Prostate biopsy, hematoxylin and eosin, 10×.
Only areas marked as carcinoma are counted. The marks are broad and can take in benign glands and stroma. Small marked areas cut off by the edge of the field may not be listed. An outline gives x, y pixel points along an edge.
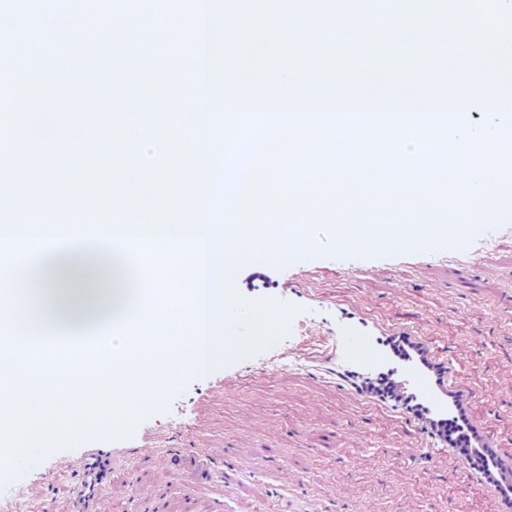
No carcinoma. Benign prostate.